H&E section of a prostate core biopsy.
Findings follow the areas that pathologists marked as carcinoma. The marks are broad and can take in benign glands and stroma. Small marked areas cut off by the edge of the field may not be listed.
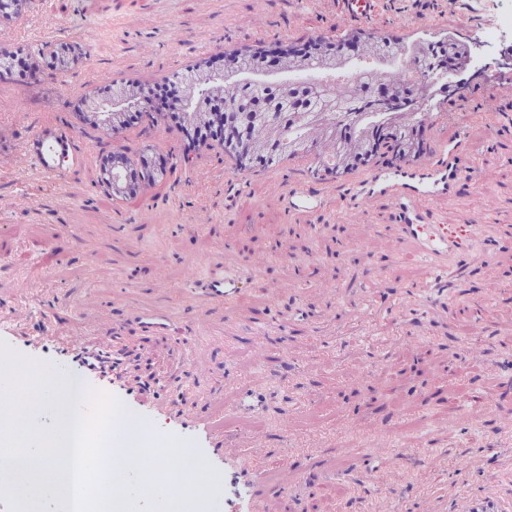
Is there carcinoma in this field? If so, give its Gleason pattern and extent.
Yes: adenocarcinoma, Gleason patterns 3 and 4.
Pattern 3 in about 20% and pattern 4 in under 5% of the tissue.